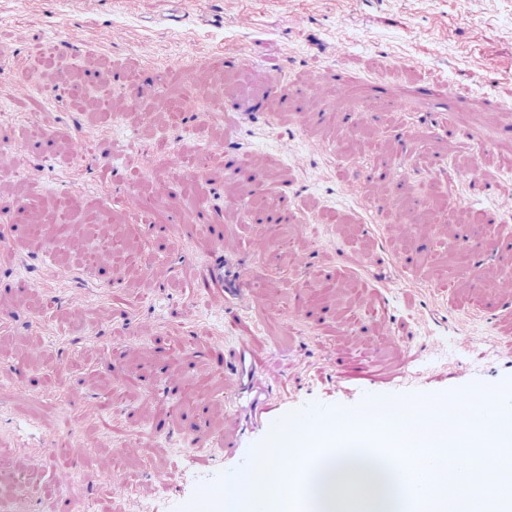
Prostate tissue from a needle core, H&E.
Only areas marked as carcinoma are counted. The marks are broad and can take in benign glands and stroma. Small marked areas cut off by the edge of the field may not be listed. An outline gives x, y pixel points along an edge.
No carcinoma. Benign prostate.